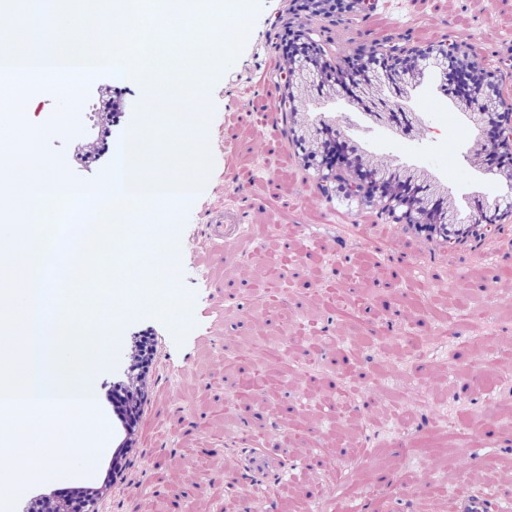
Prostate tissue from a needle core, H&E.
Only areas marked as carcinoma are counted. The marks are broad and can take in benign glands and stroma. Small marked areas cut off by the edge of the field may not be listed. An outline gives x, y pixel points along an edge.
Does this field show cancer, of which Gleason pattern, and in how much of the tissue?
Benign prostatic tissue; no carcinoma.